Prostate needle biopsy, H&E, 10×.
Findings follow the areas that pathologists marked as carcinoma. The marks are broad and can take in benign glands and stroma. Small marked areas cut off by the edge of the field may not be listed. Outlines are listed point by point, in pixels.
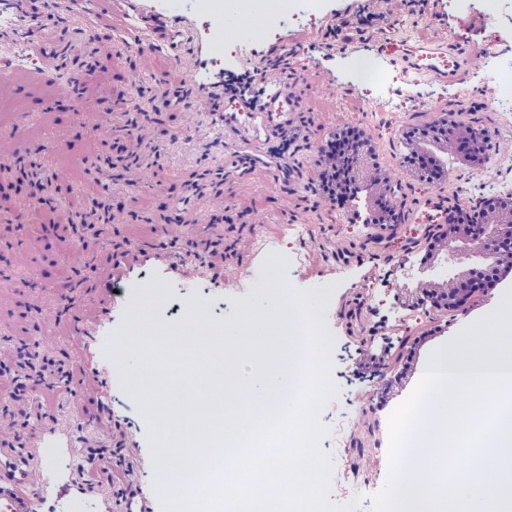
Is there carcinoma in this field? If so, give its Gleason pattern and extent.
Benign prostatic tissue; no carcinoma.